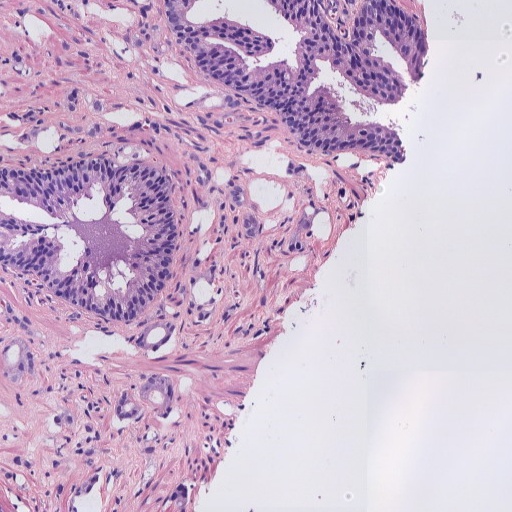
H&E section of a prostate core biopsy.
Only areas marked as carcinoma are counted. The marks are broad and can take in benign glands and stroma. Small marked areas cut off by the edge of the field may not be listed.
Diagnosis: prostatic adenocarcinoma
Gleason pattern 3: about 15% of the tissue